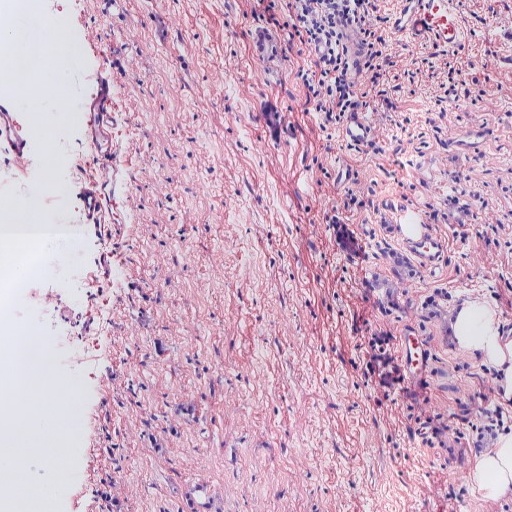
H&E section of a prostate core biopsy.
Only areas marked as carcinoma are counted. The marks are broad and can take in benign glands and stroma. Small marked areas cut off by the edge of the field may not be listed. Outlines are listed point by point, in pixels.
Prostatic adenocarcinoma, Gleason pattern 5 in about 30% of the tissue.
Pattern 5:
(132, 290) (112, 329) (92, 511) (216, 511) (181, 468) (161, 399) (167, 349) (151, 305)
(137, 0) (138, 9) (147, 20) (152, 22) (154, 32) (164, 46) (175, 83) (188, 94) (196, 93) (191, 64) (184, 56) (184, 51) (190, 46) (190, 36) (186, 41) (183, 35) (186, 14) (178, 0)
(218, 0) (219, 28) (228, 58) (241, 62) (239, 39) (251, 40) (262, 86) (257, 106) (259, 138) (268, 157) (277, 158) (283, 140) (291, 141) (299, 135) (299, 126) (292, 117) (299, 108) (291, 87) (287, 88) (281, 65) (292, 61) (299, 34) (290, 22) (281, 19) (277, 24) (268, 17) (268, 0)
(366, 0) (374, 18) (357, 39) (349, 63) (347, 59) (340, 65) (337, 55) (317, 37) (312, 39) (317, 50) (310, 62) (293, 68) (310, 109) (324, 117) (319, 132) (323, 150) (338, 162) (331, 186) (337, 197) (345, 198) (349, 218) (342, 211) (330, 215) (328, 224) (340, 252) (360, 266) (357, 282) (348, 288) (335, 285) (329, 297) (347, 319) (351, 303) (361, 299) (379, 319) (387, 319) (381, 329) (366, 334) (365, 376) (391, 398) (394, 391) (399, 394) (407, 439) (413, 439) (418, 422) (427, 425) (445, 462) (462, 472) (472, 458) (484, 460) (511, 433) (511, 401) (498, 367) (484, 353) (469, 352) (458, 334) (465, 298) (446, 312) (441, 308) (449, 294) (438, 284) (428, 284) (412, 265) (399, 220) (407, 211) (419, 210) (431, 222) (444, 225) (452, 242) (449, 253) (473, 240) (504, 254) (497, 275) (511, 294) (511, 209) (496, 225) (488, 223) (488, 201) (465, 185) (464, 162) (457, 150) (443, 150) (425, 140) (407, 142) (400, 134) (385, 149) (375, 139) (395, 104) (382, 69) (362, 84) (365, 73) (379, 61) (380, 32) (389, 13) (378, 0)